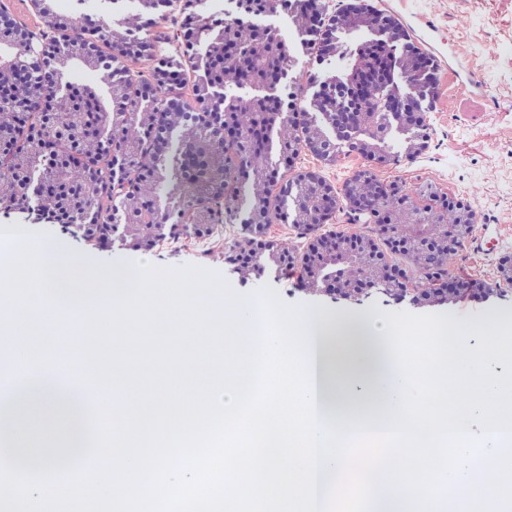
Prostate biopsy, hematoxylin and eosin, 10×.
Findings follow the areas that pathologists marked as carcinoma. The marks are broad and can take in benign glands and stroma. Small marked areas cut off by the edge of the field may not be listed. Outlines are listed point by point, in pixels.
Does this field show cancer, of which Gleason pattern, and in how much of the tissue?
Yes: adenocarcinoma of the prostate, Gleason pattern 4.
Pattern 4 in about 90% of the tissue.
Pattern 4:
0,0 0,221 289,300 511,303 511,237 436,162 448,37 410,2